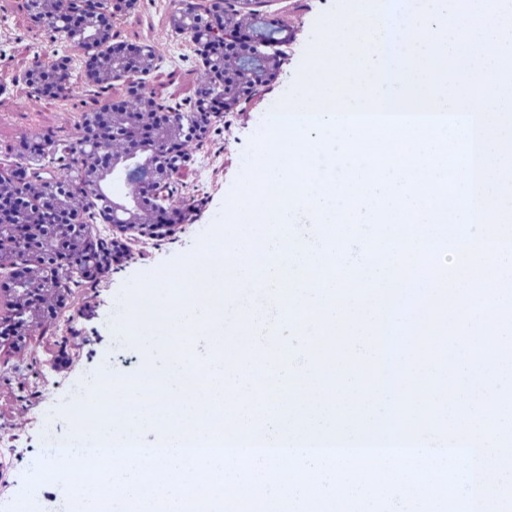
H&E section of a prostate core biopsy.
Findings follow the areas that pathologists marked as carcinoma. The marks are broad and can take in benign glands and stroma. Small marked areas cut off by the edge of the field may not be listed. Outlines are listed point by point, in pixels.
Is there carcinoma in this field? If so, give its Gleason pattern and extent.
Yes: adenocarcinoma of the prostate, Gleason pattern 4.
Pattern 4 in nearly all of the tissue.
Pattern 4:
329,0 0,0 0,498 98,356 116,276 169,254